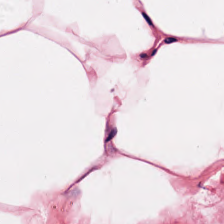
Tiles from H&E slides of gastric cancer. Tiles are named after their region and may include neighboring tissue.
Region of adipose tissue.
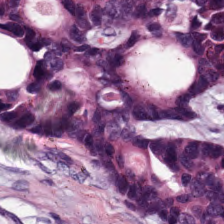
Region of tumor epithelium.
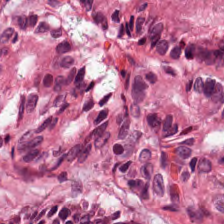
Region of tumor epithelium.
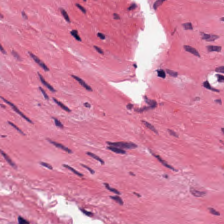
Region of muscle.